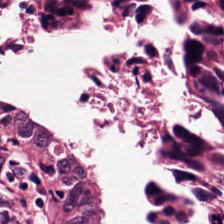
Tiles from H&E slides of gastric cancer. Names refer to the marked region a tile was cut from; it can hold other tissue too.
Region of tumor epithelium.